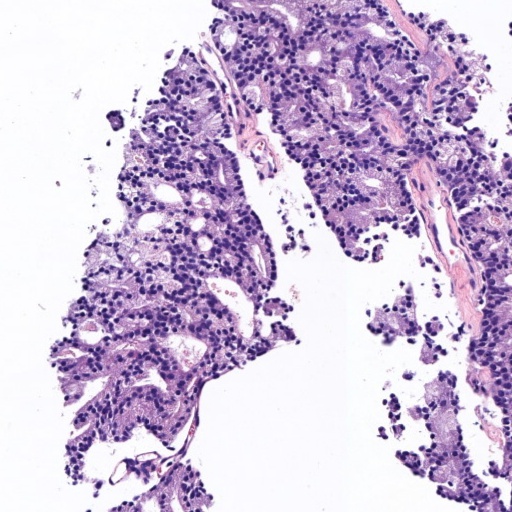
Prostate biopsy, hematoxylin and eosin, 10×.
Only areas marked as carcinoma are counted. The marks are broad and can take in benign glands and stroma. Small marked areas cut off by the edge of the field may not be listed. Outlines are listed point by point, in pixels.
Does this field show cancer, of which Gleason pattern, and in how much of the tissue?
Yes: adenocarcinoma, Gleason pattern 4.
Pattern 4 in about 55% of the tissue.
There is a cribriform component.
Pattern 4:
(191, 53) (169, 78) (168, 98) (147, 125) (147, 145) (124, 178) (126, 226) (88, 263) (61, 392) (73, 398) (111, 375) (111, 424) (144, 422) (165, 433) (205, 380) (249, 356) (274, 272) (237, 162) (211, 146) (223, 129) (220, 94)
(224, 0) (216, 49) (310, 178) (342, 247) (409, 217) (405, 180) (438, 145) (426, 55) (370, 0)